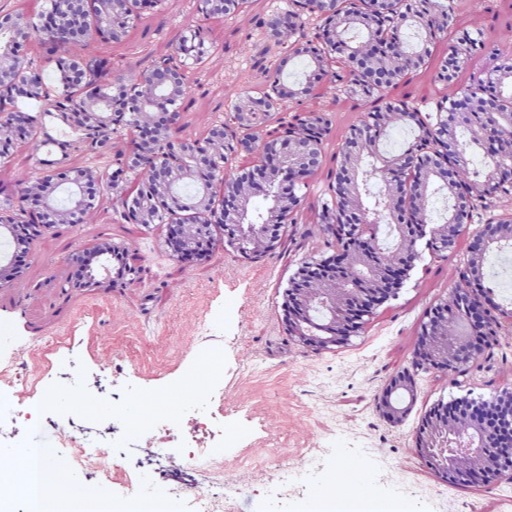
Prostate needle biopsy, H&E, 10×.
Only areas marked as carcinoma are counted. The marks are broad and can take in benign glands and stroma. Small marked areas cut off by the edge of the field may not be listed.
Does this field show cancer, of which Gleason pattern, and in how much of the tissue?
Yes: adenocarcinoma of the prostate, Gleason pattern 4.
Pattern 4 in about 15% of the tissue.